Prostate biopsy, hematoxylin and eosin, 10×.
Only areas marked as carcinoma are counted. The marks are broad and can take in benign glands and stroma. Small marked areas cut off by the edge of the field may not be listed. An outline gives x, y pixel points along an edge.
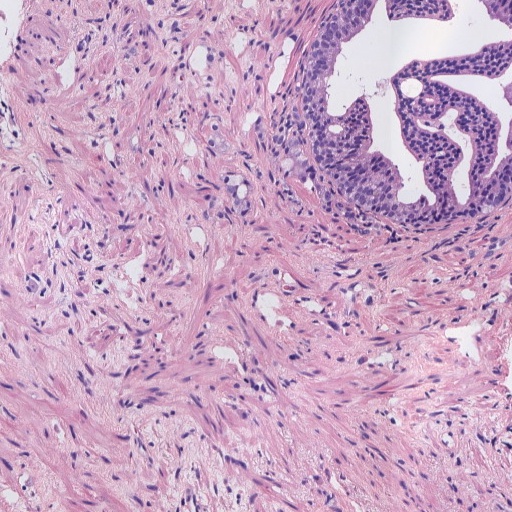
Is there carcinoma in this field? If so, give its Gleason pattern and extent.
Yes: prostatic adenocarcinoma, Gleason pattern 4.
Pattern 4 in under 5% of the tissue.
No cribriform glands.
Pattern 4:
204,124 204,132 210,138 205,144 207,152 223,164 217,169 214,177 220,191 213,196 207,195 201,202 204,218 220,221 231,229 235,228 233,224 235,220 241,222 250,220 257,209 255,185 259,183 264,188 271,188 282,204 296,216 313,220 316,212 303,201 300,193 287,182 289,177 314,201 320,203 323,213 329,213 334,219 355,227 363,234 381,229 382,231 372,219 361,217 355,212 350,204 336,204 330,186 319,179 316,168 310,163 306,153 308,136 305,132 307,130 305,122 302,121 300,106 289,105 275,118 257,116 255,156 235,148 225,137 219,122 208,121